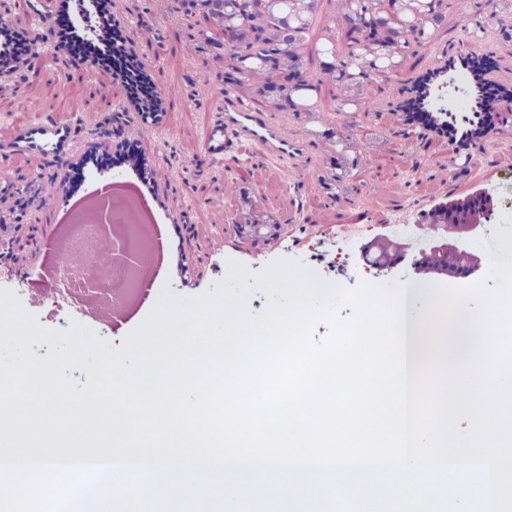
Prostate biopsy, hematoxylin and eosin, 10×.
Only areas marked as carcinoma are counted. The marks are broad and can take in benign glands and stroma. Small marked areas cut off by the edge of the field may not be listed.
Adenocarcinoma of the prostate, Gleason pattern 4 in about 35% of the tissue.
No cribriform glands.